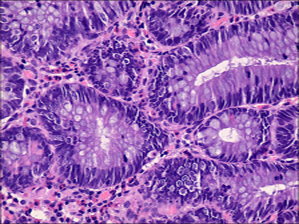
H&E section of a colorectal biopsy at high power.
This is low-grade intraepithelial neoplasia.